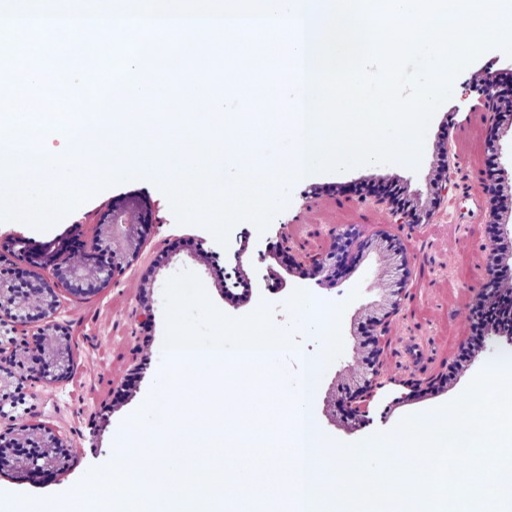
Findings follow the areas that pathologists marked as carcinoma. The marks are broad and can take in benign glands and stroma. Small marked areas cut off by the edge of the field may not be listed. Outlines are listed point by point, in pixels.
Prostate tissue from a needle core, H&E.
Prostatic adenocarcinoma, Gleason pattern 4 in under 5% of the tissue.
Pattern 4:
0,434 0,474 15,482 50,483 71,460 70,450 55,432 39,423 23,423